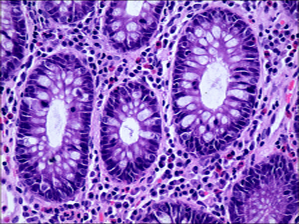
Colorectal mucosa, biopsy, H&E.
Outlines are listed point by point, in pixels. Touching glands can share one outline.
Diagnosis: low-grade dysplasia (intraepithelial neoplasia).
Epithelium:
20,0 0,0 0,85 17,73 26,47
57,54 28,77 15,155 17,174 28,188 66,201 74,198 86,173 92,84 74,56
41,9 47,18 70,23 83,18 92,9 94,0 43,0
136,82 123,83 112,90 101,122 100,151 104,165 113,179 128,182 142,176 143,170 156,156 160,141 158,103 150,91
111,0 104,33 109,35 114,47 127,53 147,44 165,0
140,221 140,223 221,223 219,219 210,216 203,210 179,202 154,204 148,208 146,215
226,9 211,8 195,15 176,50 172,93 176,132 187,151 200,154 223,149 239,135 256,96 255,40 250,29
288,157 273,154 243,171 235,182 229,205 231,223 287,223 298,212 298,176
283,0 285,13 292,18 298,20 298,0